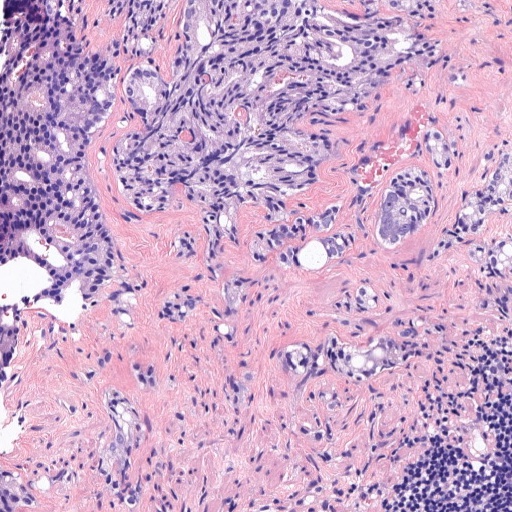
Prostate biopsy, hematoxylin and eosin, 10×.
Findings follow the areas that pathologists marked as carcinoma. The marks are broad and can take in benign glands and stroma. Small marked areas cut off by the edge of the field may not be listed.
Prostatic adenocarcinoma, Gleason pattern 4 in about 30% of the tissue.
There is a cribriform component.